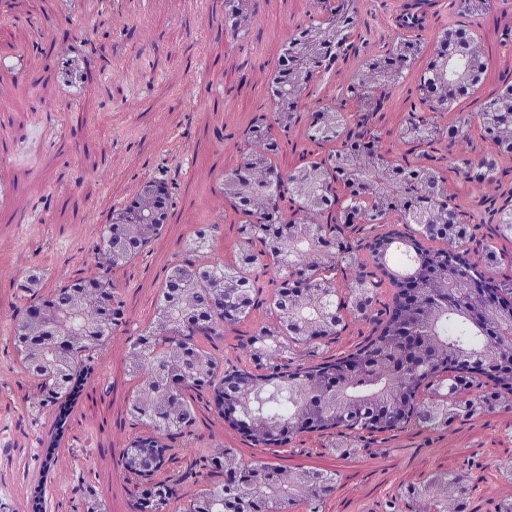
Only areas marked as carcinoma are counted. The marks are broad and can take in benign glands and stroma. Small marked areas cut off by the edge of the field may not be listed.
Prostate biopsy, hematoxylin and eosin, 10×.
Adenocarcinoma of the prostate, Gleason pattern 4 in about 70% of the tissue.
There is a cribriform component.